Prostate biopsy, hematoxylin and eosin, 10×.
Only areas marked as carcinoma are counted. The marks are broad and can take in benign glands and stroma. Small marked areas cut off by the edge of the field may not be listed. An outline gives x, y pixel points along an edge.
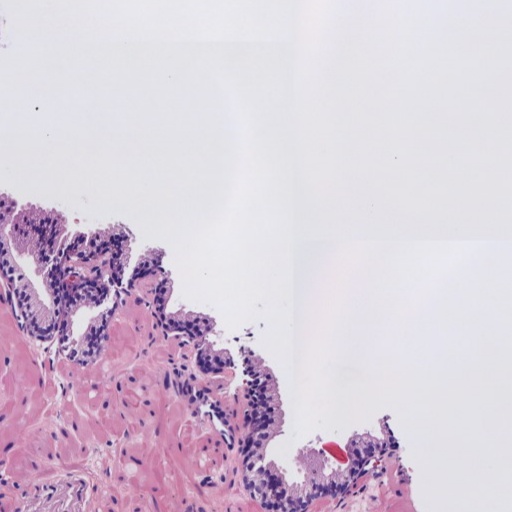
Benign prostatic tissue; no carcinoma.